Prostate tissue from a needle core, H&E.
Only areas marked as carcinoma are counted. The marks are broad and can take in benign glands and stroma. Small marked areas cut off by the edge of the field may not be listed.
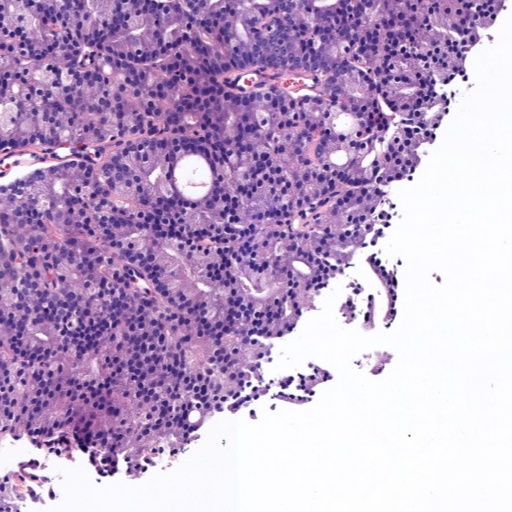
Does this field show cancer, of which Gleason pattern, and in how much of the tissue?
Yes: adenocarcinoma of the prostate, Gleason pattern 4.
Pattern 4 in about 90% of the tissue.
Cribriform glands are present.